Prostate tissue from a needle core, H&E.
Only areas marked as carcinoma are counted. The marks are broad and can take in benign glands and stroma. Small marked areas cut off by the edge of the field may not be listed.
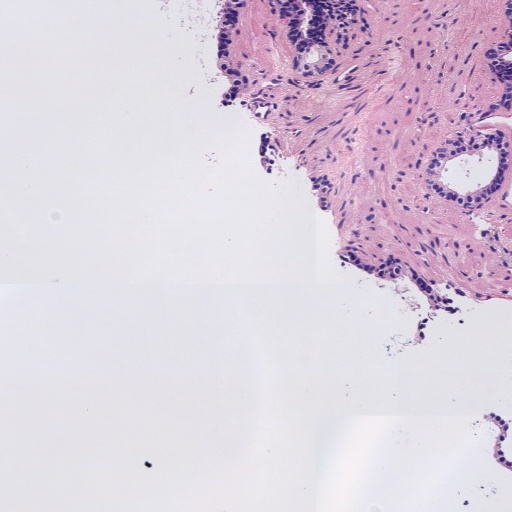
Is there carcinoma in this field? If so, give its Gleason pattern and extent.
No carcinoma. Benign prostate.